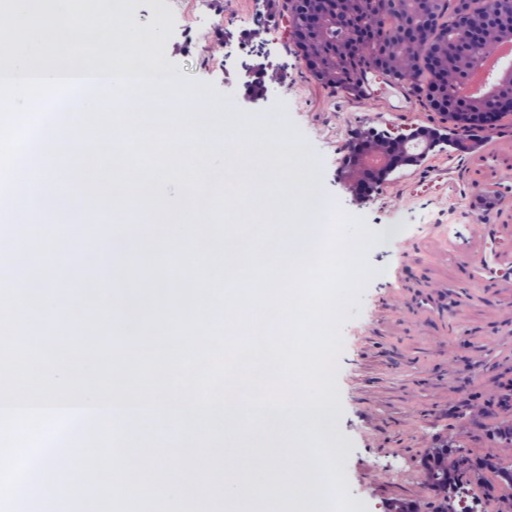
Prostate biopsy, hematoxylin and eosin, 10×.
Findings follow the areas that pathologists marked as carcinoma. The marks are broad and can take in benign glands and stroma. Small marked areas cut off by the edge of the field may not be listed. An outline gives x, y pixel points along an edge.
Adenocarcinoma of the prostate, Gleason pattern 4 in about 35% of the tissue.
Pattern 4:
278,1 279,43 345,106 379,89 414,112 345,154 342,189 356,207 379,201 423,161 454,166 511,147 511,0
425,465 425,475 429,477 430,484 435,490 435,493 444,499 456,497 469,479 478,477 479,479 485,479 495,488 499,489 509,508 511,508 510,442 461,442 439,449